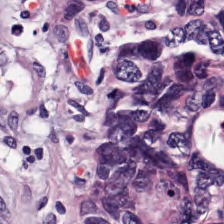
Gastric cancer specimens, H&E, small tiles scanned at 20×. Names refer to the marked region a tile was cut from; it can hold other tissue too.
Tissue class: tumor epithelium.
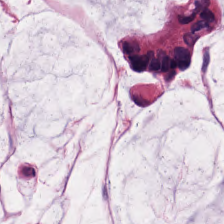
Tissue class: mucin.
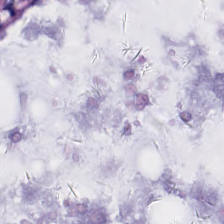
Tissue class: mucin.
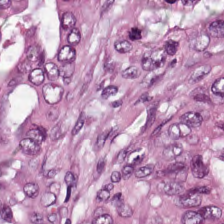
Tissue class: tumor epithelium.
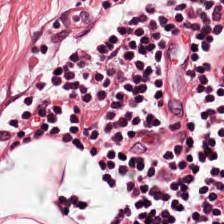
Tissue class: lymphocyte aggregate.
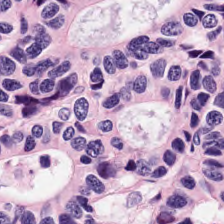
Tissue class: tumor epithelium.